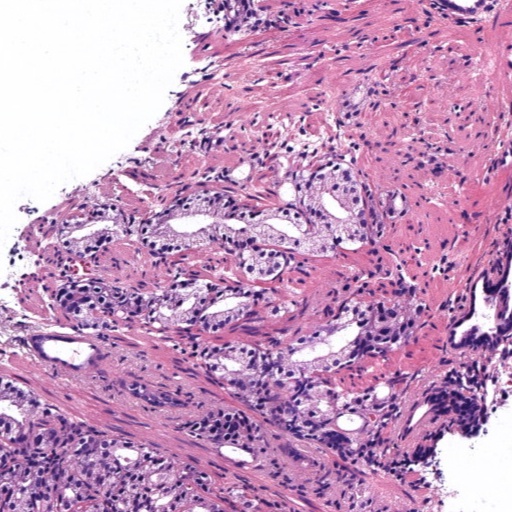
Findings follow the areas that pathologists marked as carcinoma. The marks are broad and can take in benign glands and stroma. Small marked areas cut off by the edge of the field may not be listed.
H&E section of a prostate core biopsy.
Adenocarcinoma, Gleason pattern 4 in about 40% of the tissue.